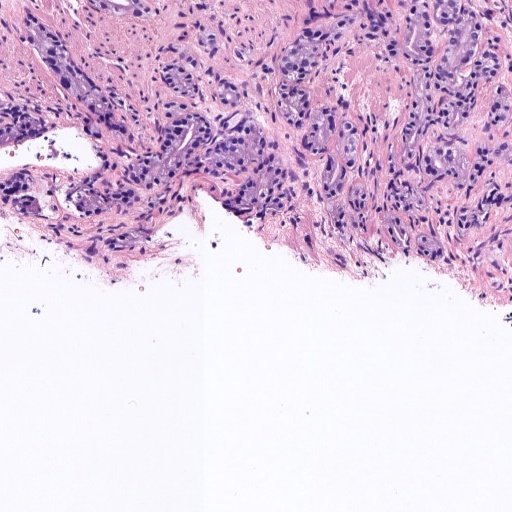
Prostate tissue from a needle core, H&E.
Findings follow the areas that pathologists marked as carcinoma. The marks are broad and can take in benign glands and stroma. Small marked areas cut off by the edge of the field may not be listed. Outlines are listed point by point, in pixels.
Adenocarcinoma, Gleason pattern 4 in about 40% of the tissue.
No cribriform glands.
Pattern 4:
334,0 276,67 270,115 294,139 293,162 319,164 319,203 339,191 356,216 374,201 382,238 432,271 472,260 477,283 508,299 511,0